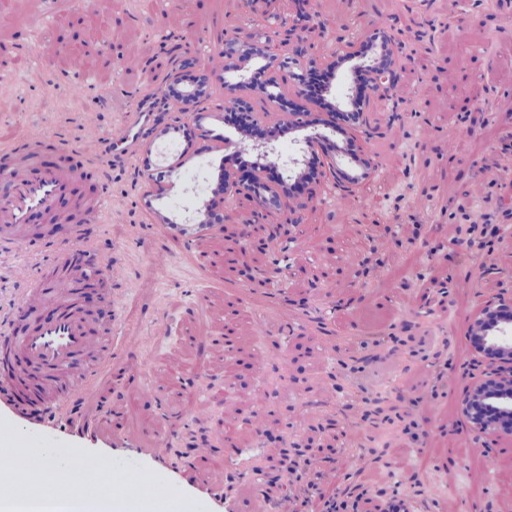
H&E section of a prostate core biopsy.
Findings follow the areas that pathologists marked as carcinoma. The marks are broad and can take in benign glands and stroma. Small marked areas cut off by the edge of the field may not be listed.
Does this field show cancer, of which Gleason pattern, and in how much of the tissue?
Benign prostatic tissue; no carcinoma.